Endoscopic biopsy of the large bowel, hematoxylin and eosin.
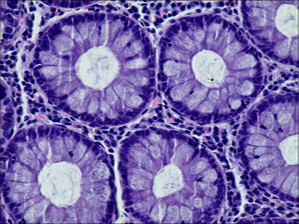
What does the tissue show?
Bland colorectal crypts without dysplasia.